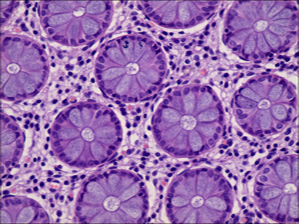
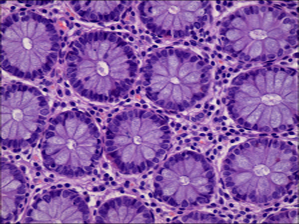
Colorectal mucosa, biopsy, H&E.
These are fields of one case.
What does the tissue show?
Normal colorectal mucosa.